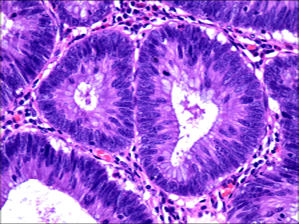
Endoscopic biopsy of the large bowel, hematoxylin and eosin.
Impression: low-grade dysplasia (intraepithelial neoplasia).